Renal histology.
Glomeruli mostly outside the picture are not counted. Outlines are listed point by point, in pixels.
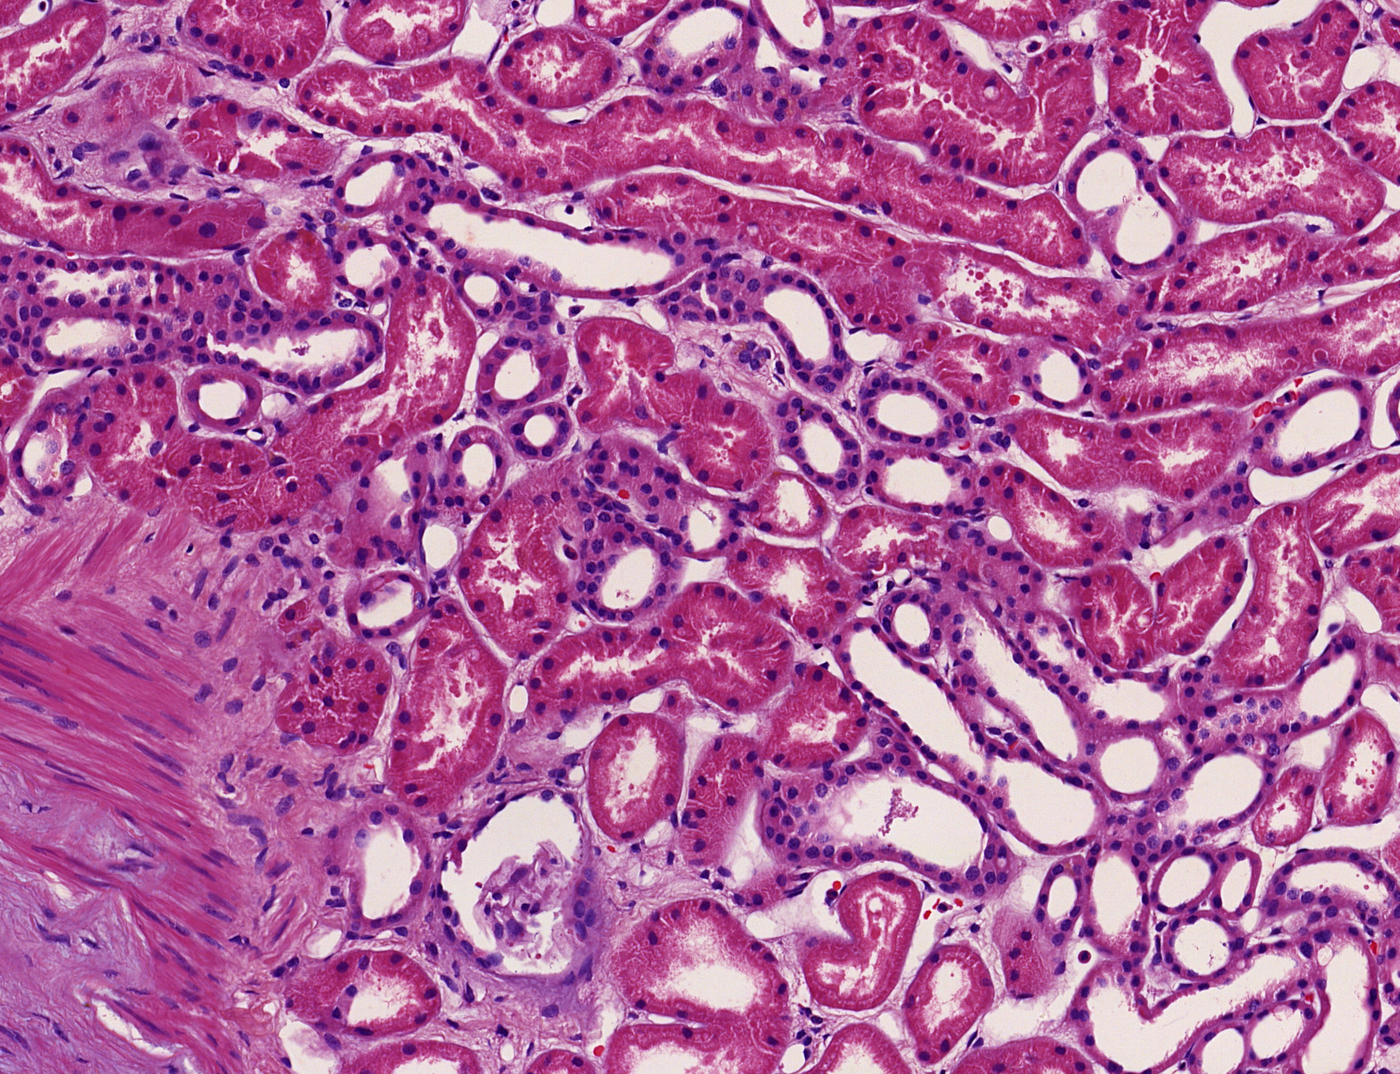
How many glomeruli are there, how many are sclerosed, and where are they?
No glomeruli in this field.